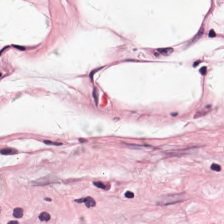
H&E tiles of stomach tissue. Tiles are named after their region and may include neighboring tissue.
Region of adipose tissue.
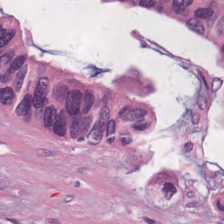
Region of tumor epithelium.
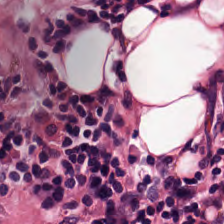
Region of lymphocyte aggregate.
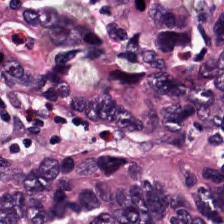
Region of tumor epithelium.
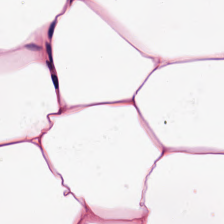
Region of adipose tissue.
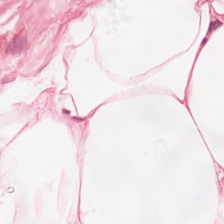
Region of adipose tissue.